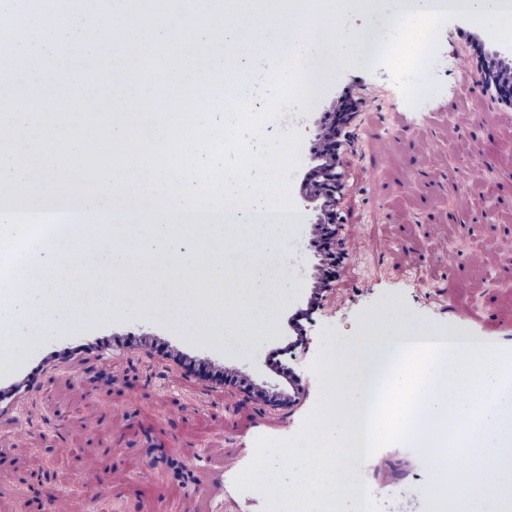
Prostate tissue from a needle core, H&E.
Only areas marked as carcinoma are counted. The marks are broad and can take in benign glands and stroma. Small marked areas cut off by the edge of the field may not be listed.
Benign prostatic tissue; no carcinoma.